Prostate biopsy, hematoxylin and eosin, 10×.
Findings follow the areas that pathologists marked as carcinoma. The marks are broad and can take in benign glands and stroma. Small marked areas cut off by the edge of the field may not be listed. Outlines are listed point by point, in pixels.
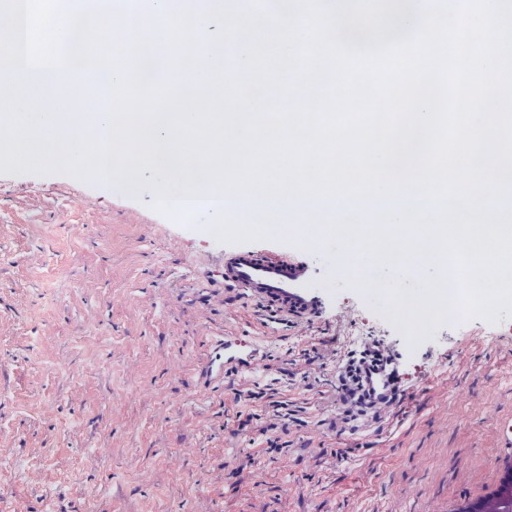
Adenocarcinoma, Gleason pattern 4 in under 5% of the tissue.
Pattern 4:
511,451 507,462 499,467 496,477 492,478 481,495 477,496 474,506 466,507 463,511 511,511